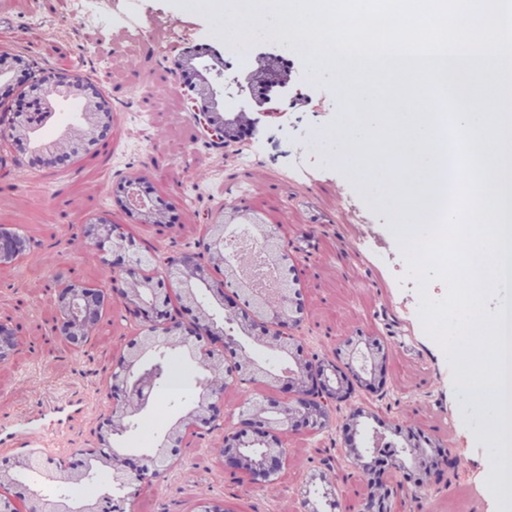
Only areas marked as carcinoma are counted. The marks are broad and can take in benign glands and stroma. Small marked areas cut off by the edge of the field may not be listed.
Prostate needle biopsy, H&E, 10×.
Prostatic adenocarcinoma, Gleason pattern 3 in about 45% of the tissue.